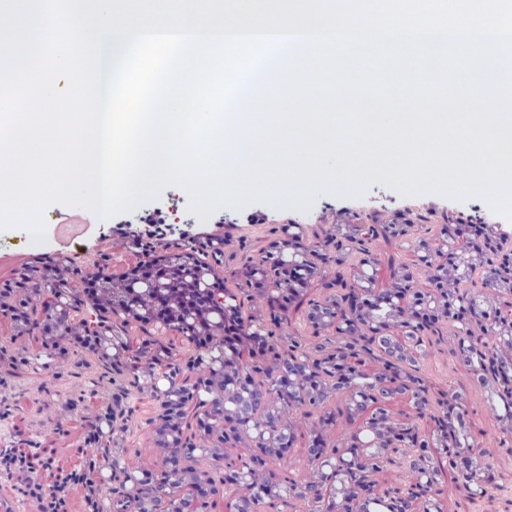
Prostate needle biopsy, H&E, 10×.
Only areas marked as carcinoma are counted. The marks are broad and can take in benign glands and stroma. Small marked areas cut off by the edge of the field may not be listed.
Prostatic adenocarcinoma, Gleason pattern 4 in nearly all of the tissue.
Cribriform pattern: absent.